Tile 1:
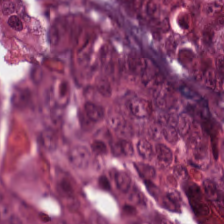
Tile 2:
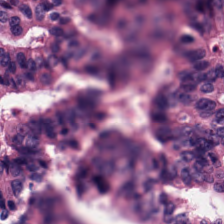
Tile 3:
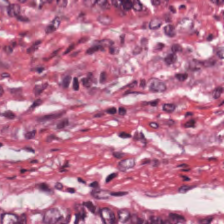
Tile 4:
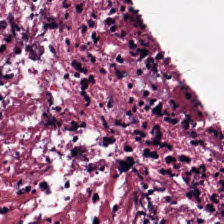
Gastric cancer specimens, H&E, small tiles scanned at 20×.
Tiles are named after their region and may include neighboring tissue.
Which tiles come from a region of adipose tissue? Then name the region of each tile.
None of them.
Tile 1: tumor epithelium.
Tile 2: tumor epithelium.
Tile 3: stroma.
Tile 4: debris.